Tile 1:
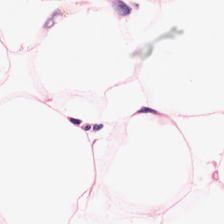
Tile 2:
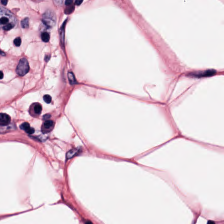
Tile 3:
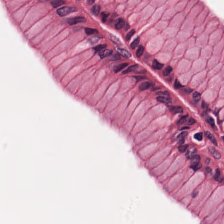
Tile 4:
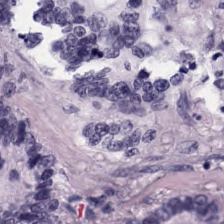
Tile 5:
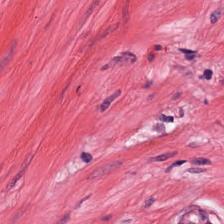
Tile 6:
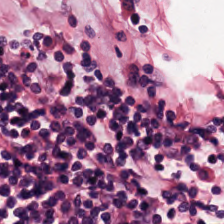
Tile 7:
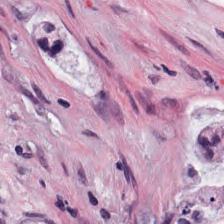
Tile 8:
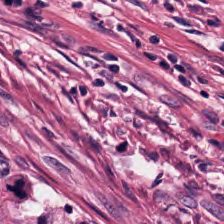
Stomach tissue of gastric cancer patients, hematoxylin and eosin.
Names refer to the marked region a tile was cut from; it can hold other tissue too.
Tile 1: adipose tissue.
Tile 2: adipose tissue.
Tile 3: normal gastric mucosa.
Tile 4: tumor epithelium.
Tile 5: smooth muscle.
Tile 6: lymphocyte aggregate.
Tile 7: stroma.
Tile 8: stroma.